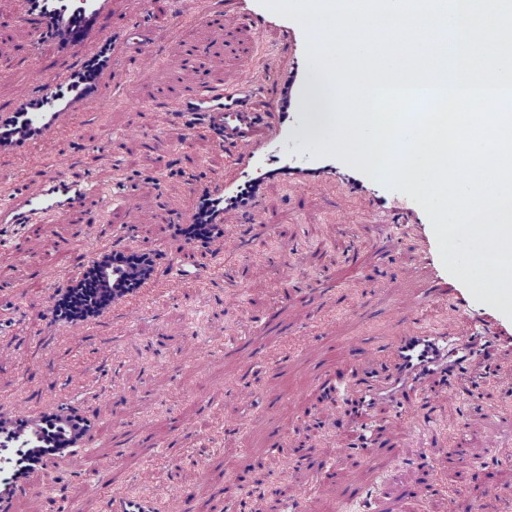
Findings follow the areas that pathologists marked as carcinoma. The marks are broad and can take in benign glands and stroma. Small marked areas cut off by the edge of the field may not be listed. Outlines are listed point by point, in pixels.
Prostate biopsy, hematoxylin and eosin, 10×.
No carcinoma. Benign prostate.